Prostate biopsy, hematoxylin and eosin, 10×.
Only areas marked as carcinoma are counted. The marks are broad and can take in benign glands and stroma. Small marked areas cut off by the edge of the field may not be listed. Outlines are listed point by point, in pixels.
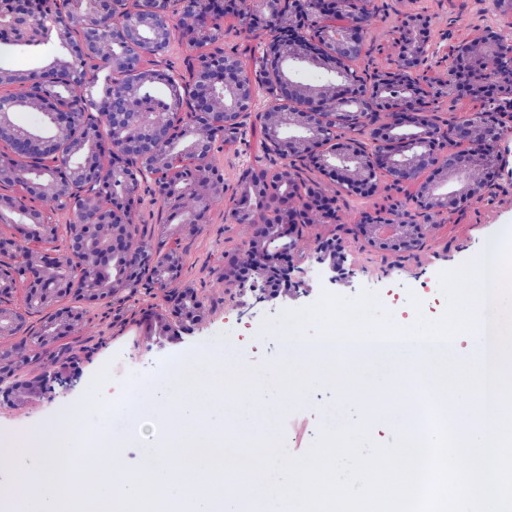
Adenocarcinoma of the prostate, Gleason pattern 3 in nearly all of the tissue.
Pattern 3:
(0, 405) (299, 264) (403, 264) (511, 187) (511, 0) (0, 0) (0, 48) (49, 49) (0, 63)